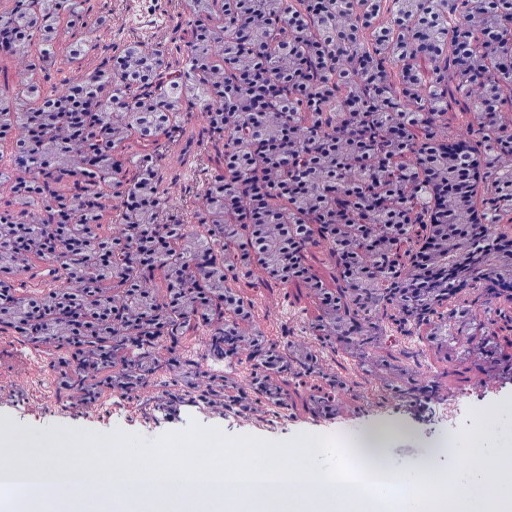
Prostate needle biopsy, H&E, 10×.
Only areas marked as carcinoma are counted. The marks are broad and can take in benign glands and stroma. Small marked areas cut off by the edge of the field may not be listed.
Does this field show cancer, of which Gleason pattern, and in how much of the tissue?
Yes: adenocarcinoma, Gleason pattern 5.
Pattern 5 in nearly all of the tissue.